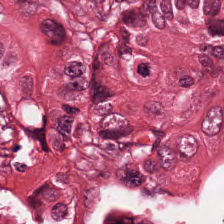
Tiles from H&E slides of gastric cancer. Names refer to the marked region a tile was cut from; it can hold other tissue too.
Tissue class: tumor epithelium.